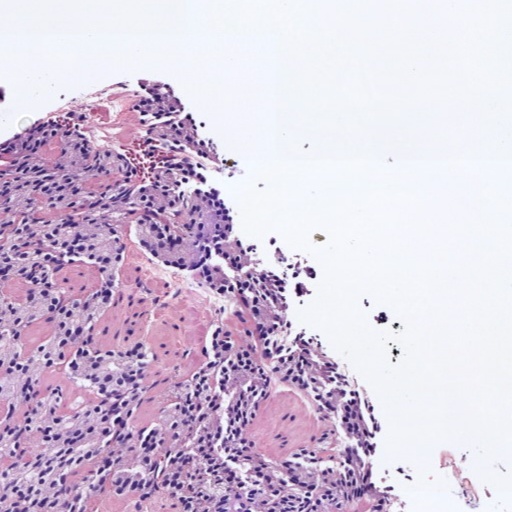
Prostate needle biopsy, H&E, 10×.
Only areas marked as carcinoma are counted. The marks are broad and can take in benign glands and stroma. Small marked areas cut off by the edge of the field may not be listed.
Adenocarcinoma of the prostate, Gleason pattern 4 in about 80% of the tissue.